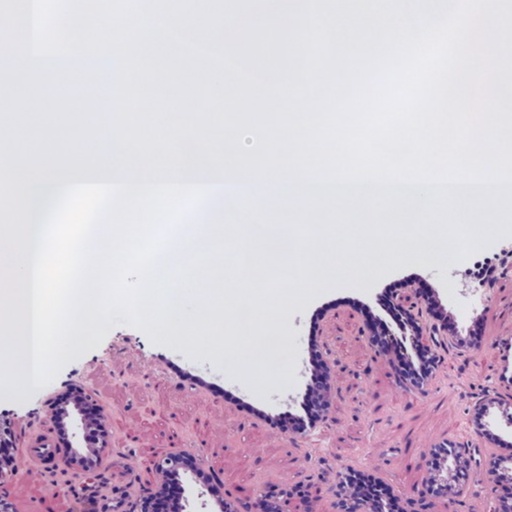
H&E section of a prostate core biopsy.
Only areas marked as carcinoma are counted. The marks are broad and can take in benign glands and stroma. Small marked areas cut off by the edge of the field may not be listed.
No carcinoma. Benign prostate.